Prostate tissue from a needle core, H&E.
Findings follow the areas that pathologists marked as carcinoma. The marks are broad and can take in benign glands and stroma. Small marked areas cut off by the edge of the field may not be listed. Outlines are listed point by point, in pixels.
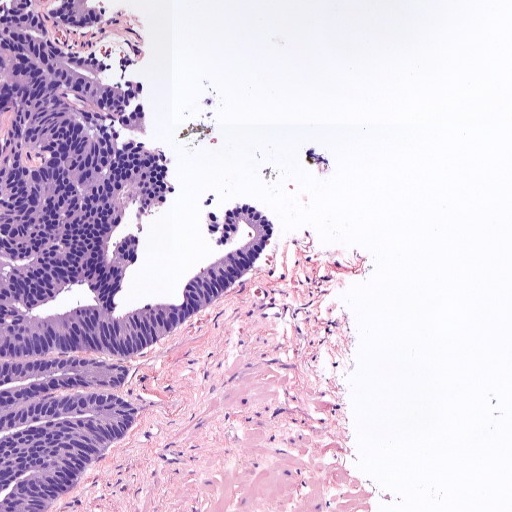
Diagnosis: prostatic adenocarcinoma
Gleason pattern 4: under 5% of the tissue
Pattern 4:
(1, 54) (0, 152) (15, 132) (19, 123) (30, 109) (30, 106) (40, 102) (36, 101) (41, 94) (39, 69) (27, 59) (20, 59)